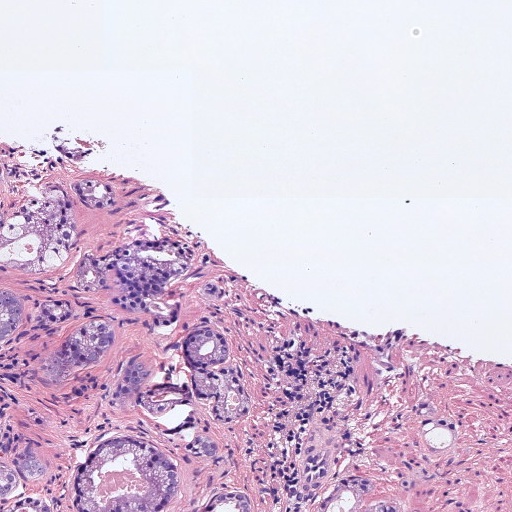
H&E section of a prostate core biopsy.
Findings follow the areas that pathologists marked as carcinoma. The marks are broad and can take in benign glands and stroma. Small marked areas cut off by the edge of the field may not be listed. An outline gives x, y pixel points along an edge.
Prostatic adenocarcinoma, Gleason pattern 3 in about 20% of the tissue.
Pattern 3:
63,470 68,511 365,511 373,495 372,480 360,472 305,484 266,460 249,435 260,401 251,349 218,325 191,330 182,347 217,439 200,434 159,442 109,431 82,444